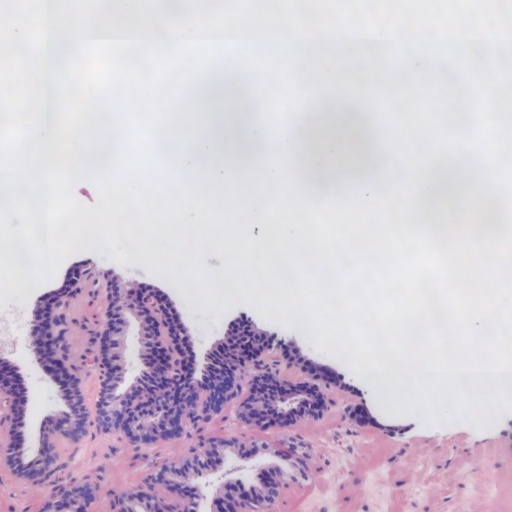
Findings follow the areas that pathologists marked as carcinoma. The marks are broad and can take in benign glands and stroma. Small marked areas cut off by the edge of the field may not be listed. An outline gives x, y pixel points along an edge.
Prostate tissue from a needle core, H&E.
Benign prostatic tissue; no carcinoma.